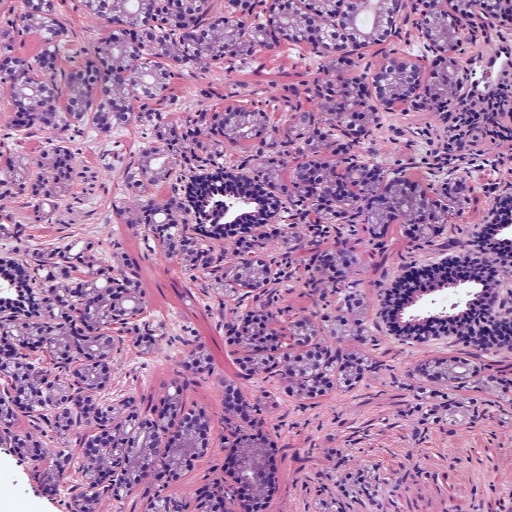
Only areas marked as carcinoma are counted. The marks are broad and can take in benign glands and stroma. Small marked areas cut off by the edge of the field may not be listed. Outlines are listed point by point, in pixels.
H&E section of a prostate core biopsy.
Diagnosis: adenocarcinoma of the prostate
Gleason pattern 4: about 15% of the tissue
Pattern 4:
0,131 111,134 201,78 366,56 399,36 411,0 0,0